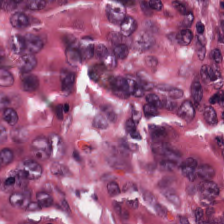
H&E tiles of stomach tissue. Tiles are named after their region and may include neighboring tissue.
Tumor epithelium.
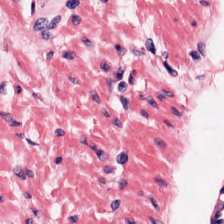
Smooth muscle.
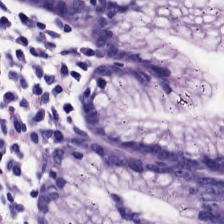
Normal gastric mucosa.
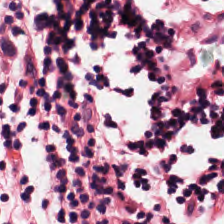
Lymphocyte aggregate.
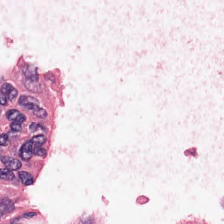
Mucin.
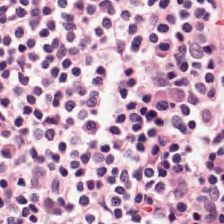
Lymphocyte aggregate.